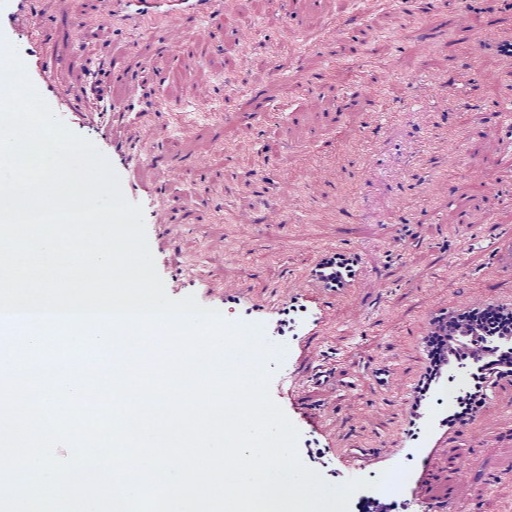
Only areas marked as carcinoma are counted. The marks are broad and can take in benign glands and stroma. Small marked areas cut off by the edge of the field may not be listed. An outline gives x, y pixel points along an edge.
Prostate needle biopsy, H&E, 10×.
Benign prostatic tissue; no carcinoma.